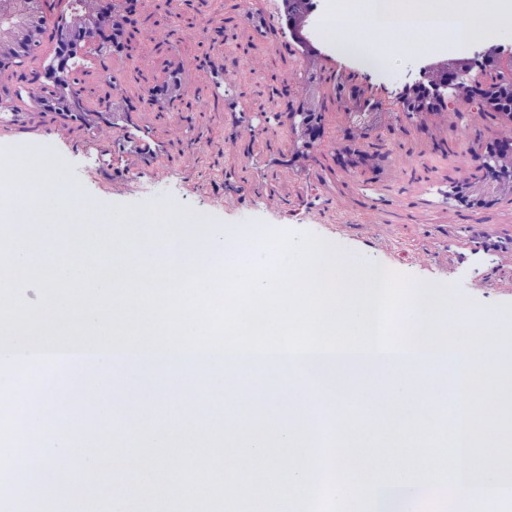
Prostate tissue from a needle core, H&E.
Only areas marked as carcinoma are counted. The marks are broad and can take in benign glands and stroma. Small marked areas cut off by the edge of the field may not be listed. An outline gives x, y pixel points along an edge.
Adenocarcinoma of the prostate, Gleason pattern 5 in about 30% and pattern 4 in about 10% of the tissue.
Pattern 5:
406,131 406,125 396,125 390,120 378,94 367,87 355,88 345,77 318,64 303,66 303,102 291,100 275,116 261,111 250,93 239,87 232,77 228,60 233,44 275,23 273,10 251,12 222,25 209,46 194,58 189,58 185,68 161,75 162,79 157,84 129,95 122,103 80,110 42,97 36,106 43,125 66,137 108,136 124,148 128,163 142,181 167,160 167,139 161,129 163,116 198,93 183,79 183,75 192,70 204,70 209,79 209,106 220,126 220,164 235,166 240,161 241,168 249,168 262,137 286,132 291,146 258,164 258,170 269,179 289,177 297,169 322,160 332,175 344,175 364,166 386,165 392,158 394,139
401,87 403,102 418,116 430,117 419,120 437,118 445,108 492,120 504,135 503,144 476,160 478,176 453,197 452,211 479,212 508,203 511,200 511,79 499,79 491,75 458,77 453,81 455,85 475,101 438,104 416,85
Pattern 4:
0,94 106,75 155,41 158,18 136,0 0,0